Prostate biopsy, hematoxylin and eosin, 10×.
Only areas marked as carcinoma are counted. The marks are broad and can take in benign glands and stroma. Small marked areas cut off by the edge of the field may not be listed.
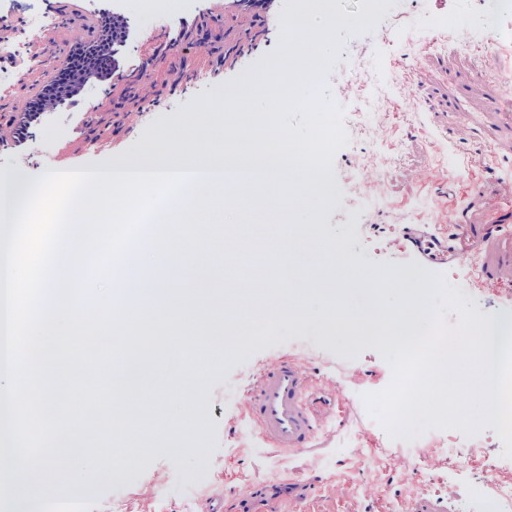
Benign prostatic tissue; no carcinoma.